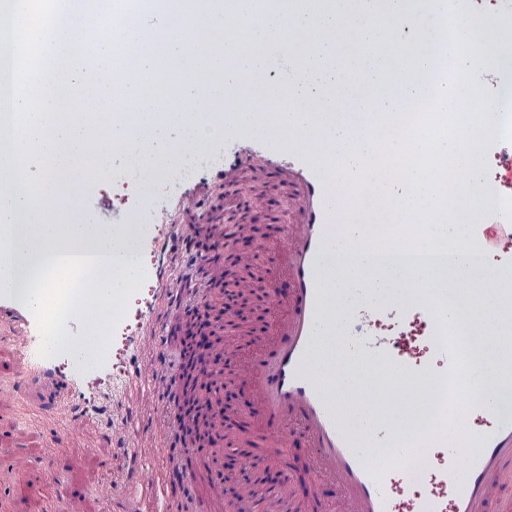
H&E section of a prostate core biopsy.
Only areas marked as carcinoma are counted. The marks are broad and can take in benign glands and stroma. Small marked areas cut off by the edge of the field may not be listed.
Benign prostatic tissue; no carcinoma.